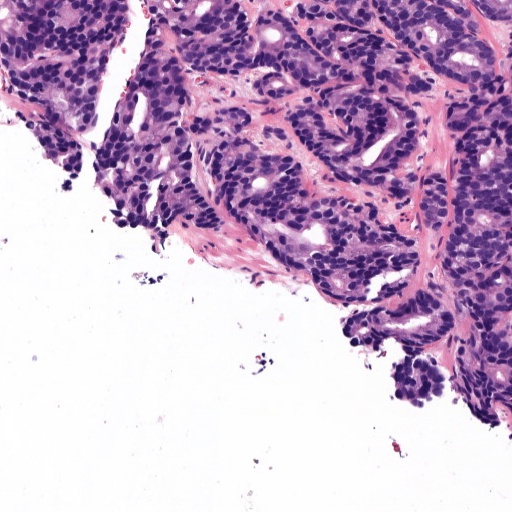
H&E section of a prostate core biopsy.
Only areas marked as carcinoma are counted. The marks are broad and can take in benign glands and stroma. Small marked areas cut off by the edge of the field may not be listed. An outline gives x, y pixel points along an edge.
Adenocarcinoma of the prostate, Gleason pattern 4 in about 35% of the tissue.
Cribriform glands are present.
Pattern 4:
(176, 60) (199, 76) (259, 65) (249, 95) (266, 97) (329, 174) (383, 187) (424, 141) (423, 122) (399, 95) (430, 92) (411, 56) (460, 88) (485, 84) (497, 66) (480, 16) (510, 20) (511, 0) (170, 0)
(510, 119) (499, 130) (468, 127) (457, 131) (452, 139) (449, 226) (440, 244) (437, 266) (449, 295) (468, 318) (473, 333) (489, 329) (488, 353) (511, 368)